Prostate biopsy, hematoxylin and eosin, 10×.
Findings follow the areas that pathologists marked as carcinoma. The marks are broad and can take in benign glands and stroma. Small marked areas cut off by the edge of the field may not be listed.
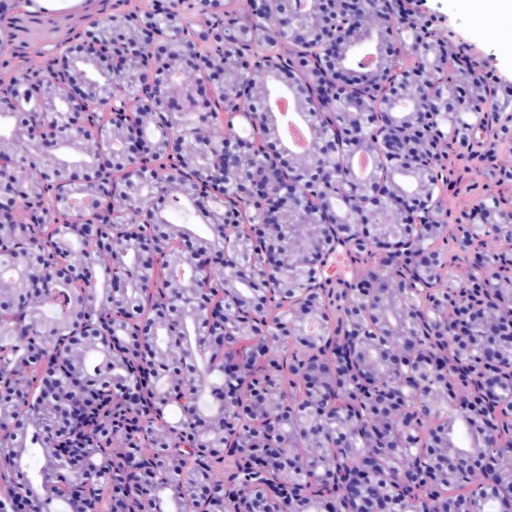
Adenocarcinoma of the prostate, Gleason pattern 4 in nearly all of the tissue.
Cribriform pattern: absent.